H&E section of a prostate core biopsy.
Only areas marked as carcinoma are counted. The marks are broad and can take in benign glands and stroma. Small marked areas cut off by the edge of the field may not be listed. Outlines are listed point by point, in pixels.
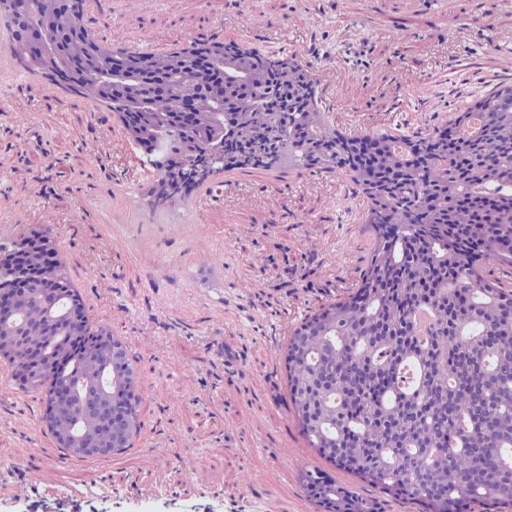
Adenocarcinoma of the prostate, Gleason pattern 4 in about 60% of the tissue.
There is a cribriform component.
Pattern 4:
(0, 0) (0, 65) (13, 88) (94, 124) (153, 228) (180, 252) (128, 269) (112, 306) (89, 313) (53, 217) (4, 244) (2, 387) (32, 413) (42, 449) (105, 473) (144, 448) (148, 387) (122, 316) (126, 284) (169, 271) (208, 295) (226, 291) (226, 266) (171, 227) (170, 209) (212, 182) (303, 177) (359, 211) (364, 251) (351, 277) (291, 313) (275, 356) (281, 438) (299, 467) (284, 481) (295, 511) (511, 511) (511, 75) (441, 119) (362, 126) (337, 111) (339, 66) (319, 47) (208, 29) (122, 51) (97, 26) (97, 0)